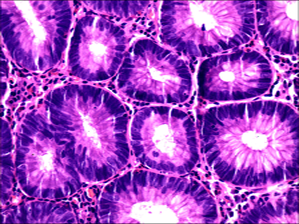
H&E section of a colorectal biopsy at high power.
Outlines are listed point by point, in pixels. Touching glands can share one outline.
The findings are those of low-grade dysplasia (intraepithelial neoplasia).
Glands:
0,0 0,31 12,57 27,69 51,67 66,46 70,22 67,0
0,48 0,95 2,95 5,89 8,66
0,119 0,202 4,203 12,187 9,177 11,173 11,140 8,123
4,213 4,223 76,223 73,212 54,203 32,202
116,98 92,86 67,84 45,98 46,116 35,110 26,116 15,165 26,193 63,197 78,191 81,180 109,178 126,165 127,117
90,15 76,24 68,64 73,74 85,80 100,80 112,75 124,50 123,31 106,18
83,0 86,4 91,4 99,10 105,10 118,16 126,16 129,13 135,14 148,4 148,0
98,209 101,223 215,223 211,194 193,179 143,170 106,185
130,48 118,78 118,85 125,93 140,101 180,102 186,99 190,75 176,55 169,54 151,40 140,40
140,109 131,128 131,145 137,158 163,171 188,172 198,157 194,128 188,115 168,107
163,1 160,37 179,51 204,56 220,46 244,43 254,32 252,0
268,63 255,51 237,51 206,59 198,73 198,95 216,100 260,94 266,90 271,78
298,114 273,101 212,107 203,118 207,162 221,180 235,184 297,178
298,191 284,193 274,204 260,204 242,213 238,223 298,223
258,0 258,29 265,43 282,53 298,54 298,0